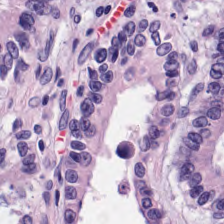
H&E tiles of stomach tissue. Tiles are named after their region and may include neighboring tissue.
Tumor epithelium.
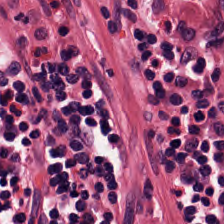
Lymphocyte aggregate.